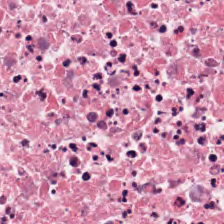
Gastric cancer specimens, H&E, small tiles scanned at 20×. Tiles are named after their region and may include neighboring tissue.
Region of debris.
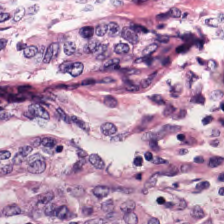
Region of tumor epithelium.
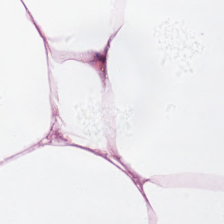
Region of adipose tissue.
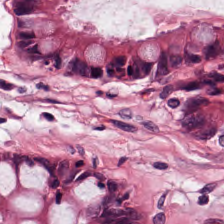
Region of normal mucosa.
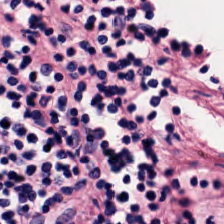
Region of lymphocyte aggregate.
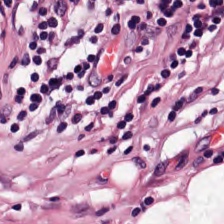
Region of lymphocyte aggregate.